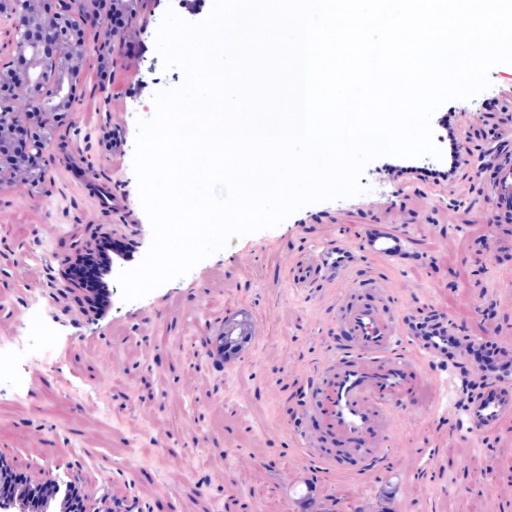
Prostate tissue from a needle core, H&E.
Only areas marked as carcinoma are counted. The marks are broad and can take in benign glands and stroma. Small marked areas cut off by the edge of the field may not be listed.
Adenocarcinoma, Gleason pattern 4 in about 10% of the tissue.
No cribriform glands.